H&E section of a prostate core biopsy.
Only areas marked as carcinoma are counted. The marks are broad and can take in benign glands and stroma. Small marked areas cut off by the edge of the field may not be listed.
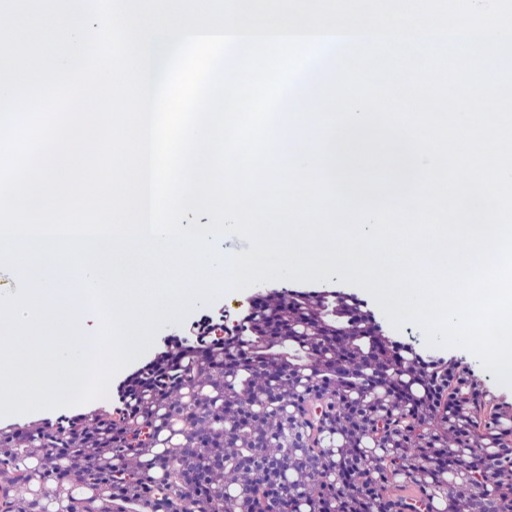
Adenocarcinoma of the prostate, Gleason pattern 4 in about 90% of the tissue.
No cribriform glands.